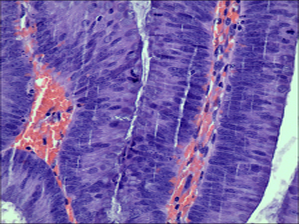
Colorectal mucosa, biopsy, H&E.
Diagnosis: high-grade intraepithelial neoplasia.